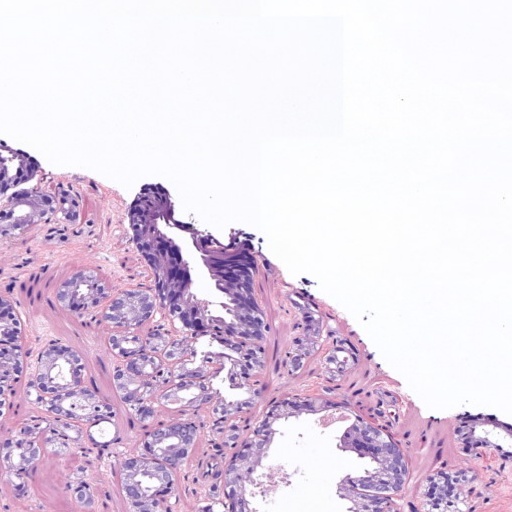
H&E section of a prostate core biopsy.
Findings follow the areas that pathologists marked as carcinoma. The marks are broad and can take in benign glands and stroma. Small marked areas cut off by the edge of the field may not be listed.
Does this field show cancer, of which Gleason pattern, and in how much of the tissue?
Yes: prostatic adenocarcinoma, Gleason pattern 4.
Pattern 4 in about 45% of the tissue.